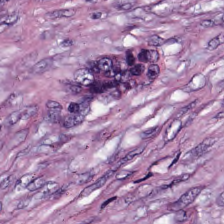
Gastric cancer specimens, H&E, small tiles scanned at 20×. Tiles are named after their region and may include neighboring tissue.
Region of stroma.
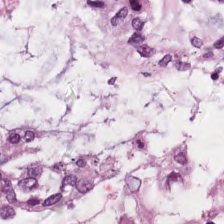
Region of mucin.
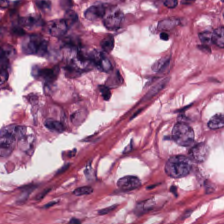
Region of tumor epithelium.
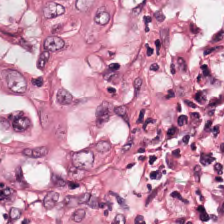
Region of tumor epithelium.